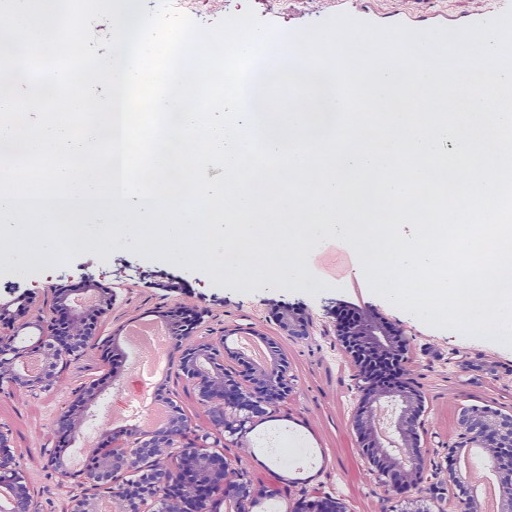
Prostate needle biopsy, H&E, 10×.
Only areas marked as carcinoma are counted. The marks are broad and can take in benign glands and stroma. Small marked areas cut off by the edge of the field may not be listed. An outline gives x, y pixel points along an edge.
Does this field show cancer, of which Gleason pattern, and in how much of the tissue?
Yes: prostatic adenocarcinoma, Gleason pattern 3.
Pattern 3 in about 80% of the tissue.
Pattern 3:
(0, 301) (0, 511) (511, 511) (511, 406) (183, 319) (153, 283)